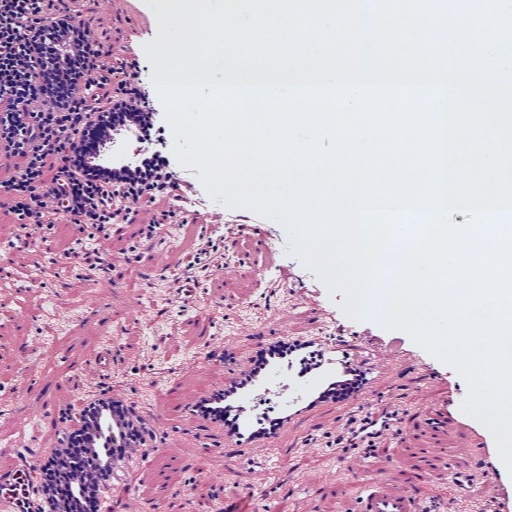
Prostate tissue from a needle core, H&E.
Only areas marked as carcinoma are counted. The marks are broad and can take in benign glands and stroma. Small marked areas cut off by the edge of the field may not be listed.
Benign prostatic tissue; no carcinoma.